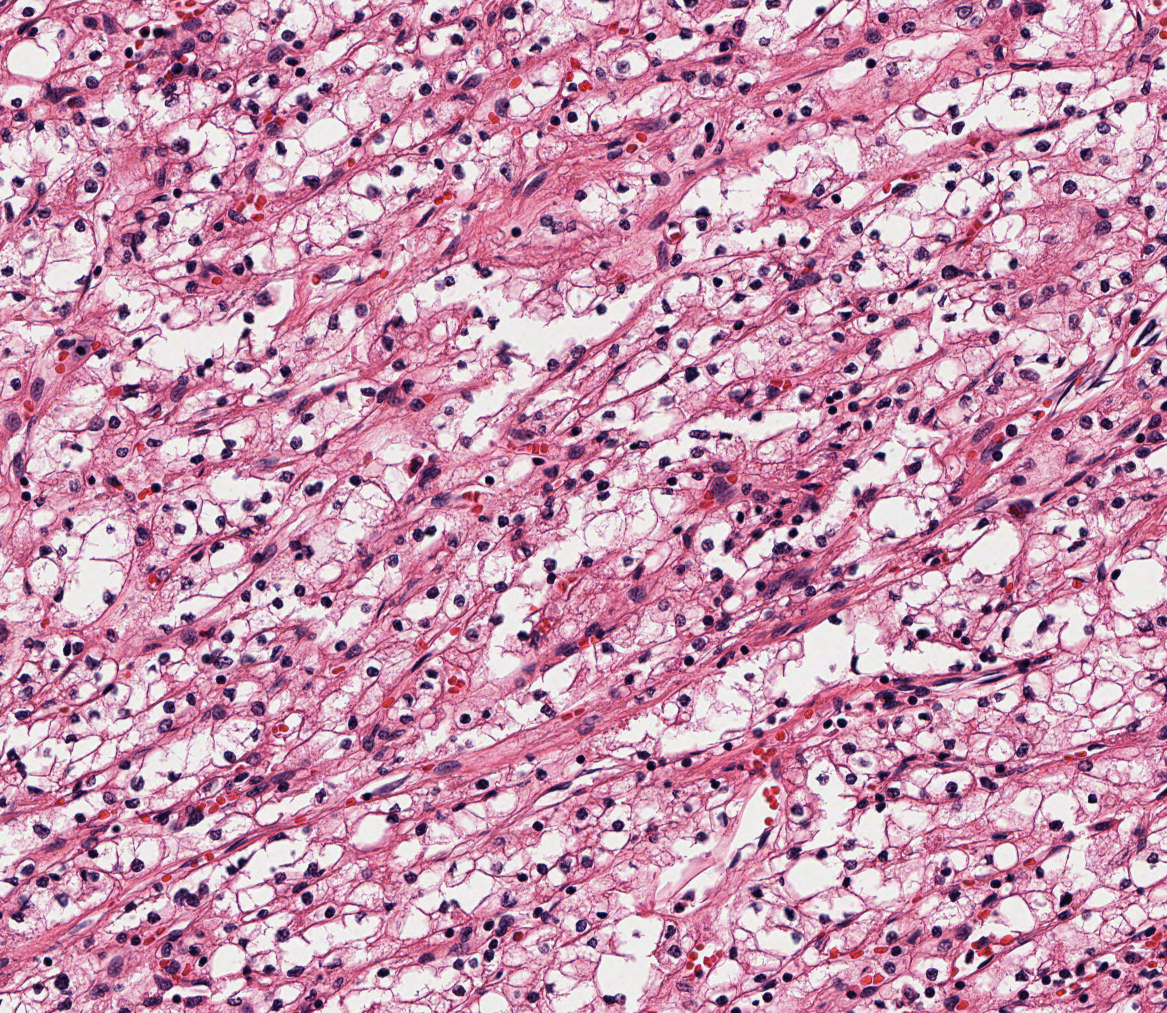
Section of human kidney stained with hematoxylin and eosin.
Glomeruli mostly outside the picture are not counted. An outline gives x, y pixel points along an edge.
No glomeruli in this field.